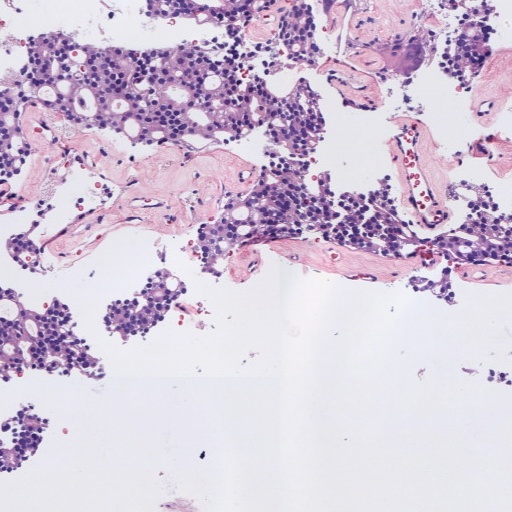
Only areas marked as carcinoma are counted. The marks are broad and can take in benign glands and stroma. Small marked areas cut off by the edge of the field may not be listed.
Prostate needle biopsy, H&E, 10×.
Diagnosis: adenocarcinoma
Gleason pattern 4: about 70% of the tissue
There is a cribriform component.